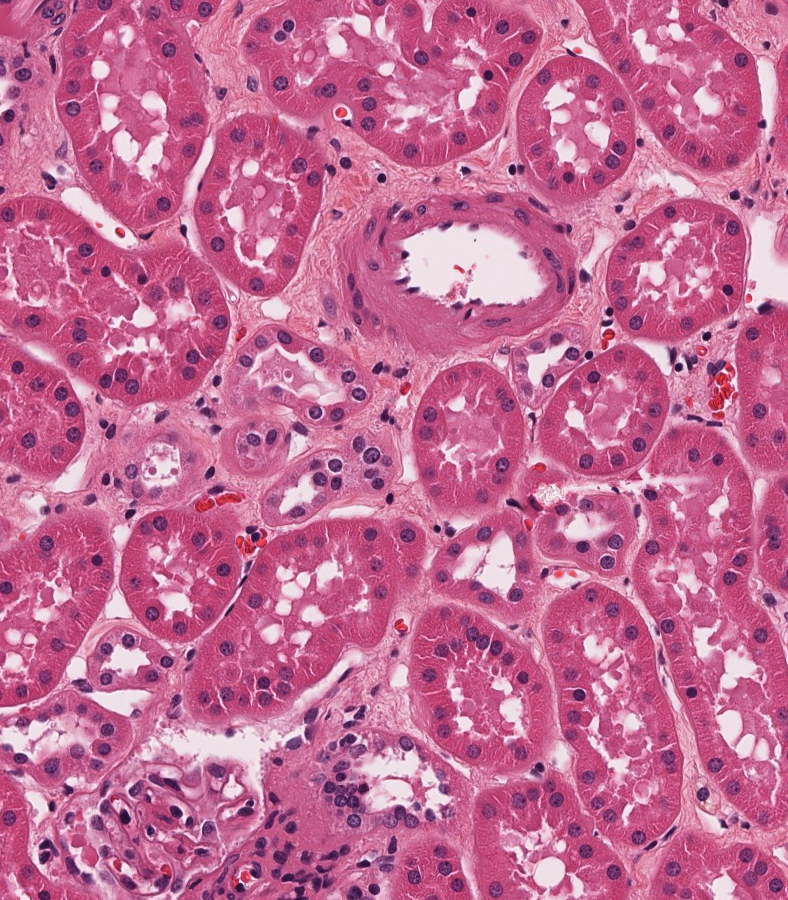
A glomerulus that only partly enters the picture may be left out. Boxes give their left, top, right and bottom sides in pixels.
Kidney section, H&E.
No glomeruli in this field.